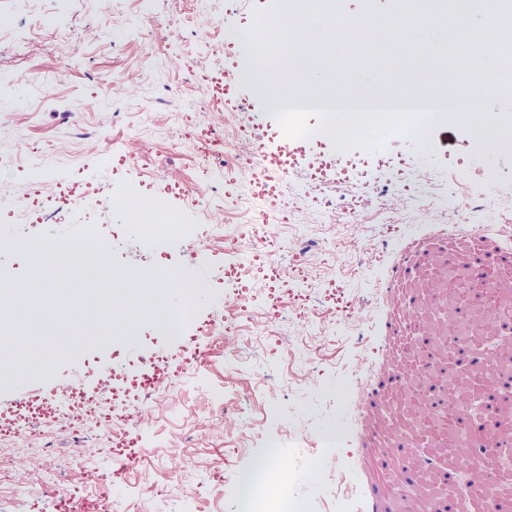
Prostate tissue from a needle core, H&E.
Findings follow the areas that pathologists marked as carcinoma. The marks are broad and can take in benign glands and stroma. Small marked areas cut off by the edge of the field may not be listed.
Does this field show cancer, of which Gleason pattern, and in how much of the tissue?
Benign prostatic tissue; no carcinoma.